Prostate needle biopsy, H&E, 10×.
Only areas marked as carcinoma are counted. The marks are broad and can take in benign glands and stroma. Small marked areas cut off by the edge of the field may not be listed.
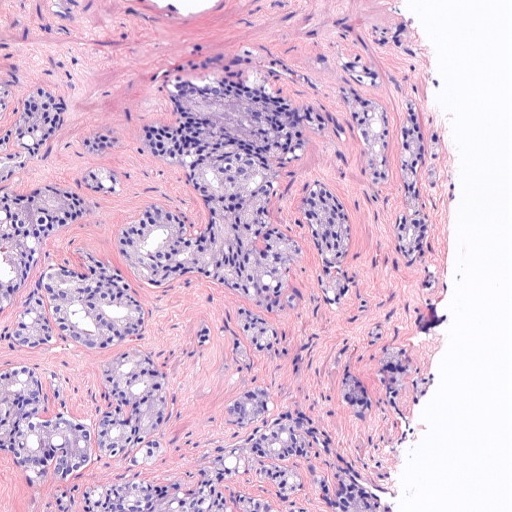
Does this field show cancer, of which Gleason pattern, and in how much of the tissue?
Yes: prostatic adenocarcinoma, Gleason pattern 4.
Pattern 4 in about 55% of the tissue.
There is a cribriform component.